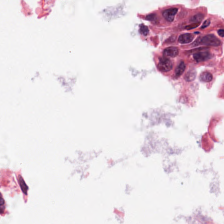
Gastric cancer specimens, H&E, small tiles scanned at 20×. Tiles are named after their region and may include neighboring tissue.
Tissue class: mucus.
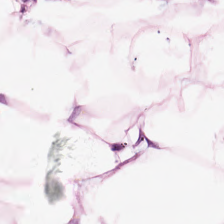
Tissue class: adipose tissue.